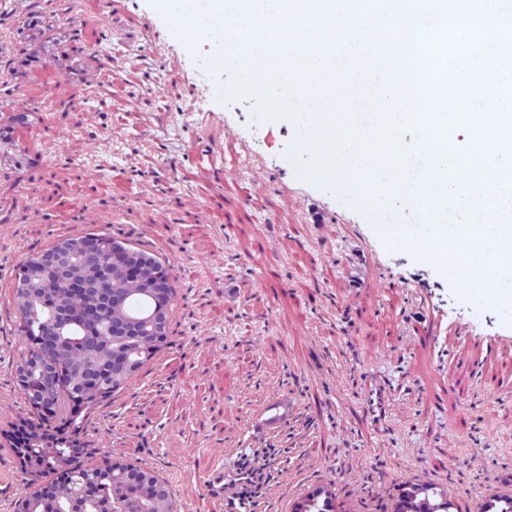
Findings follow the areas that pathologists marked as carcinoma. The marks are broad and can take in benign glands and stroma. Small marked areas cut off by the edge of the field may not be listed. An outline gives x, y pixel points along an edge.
Prostate tissue from a needle core, H&E.
Adenocarcinoma, Gleason pattern 4 in about 20% of the tissue.
There is a cribriform component.
Pattern 4:
53,237 19,265 1,301 22,379 0,422 0,460 16,493 14,511 184,511 183,493 160,467 103,452 90,430 100,398 175,323 176,270 117,228
366,510 351,496 343,481 332,480 327,481 325,484 314,485 306,489 292,503 289,511
379,511 460,511 458,498 451,490 436,481 409,475 394,481